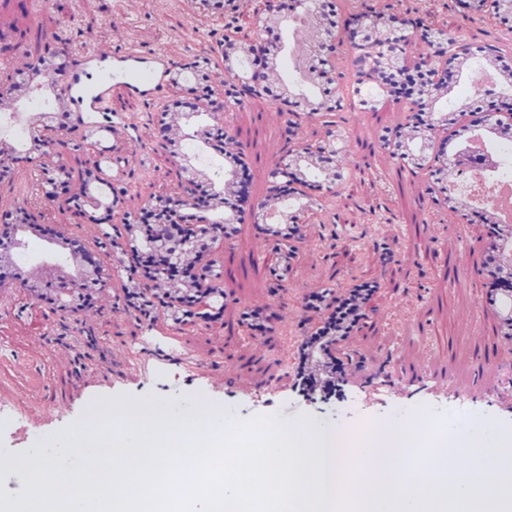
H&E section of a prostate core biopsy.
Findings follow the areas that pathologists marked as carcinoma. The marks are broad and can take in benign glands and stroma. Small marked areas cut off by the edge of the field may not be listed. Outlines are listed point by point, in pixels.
Adenocarcinoma of the prostate, Gleason pattern 4 in about 55% of the tissue.
Pattern 4:
413,20 335,23 322,0 168,0 221,31 218,47 170,66 100,56 1,88 0,182 23,176 60,195 0,211 0,302 43,321 49,370 88,382 104,360 82,327 116,303 165,333 222,324 237,301 225,243 286,252 349,188 352,128 381,124 416,91
504,35 497,51 436,81 413,134 413,172 434,177 436,187 444,187 474,225 466,293 474,308 511,326 511,177 504,176 506,164 492,152 493,141 511,144 511,35